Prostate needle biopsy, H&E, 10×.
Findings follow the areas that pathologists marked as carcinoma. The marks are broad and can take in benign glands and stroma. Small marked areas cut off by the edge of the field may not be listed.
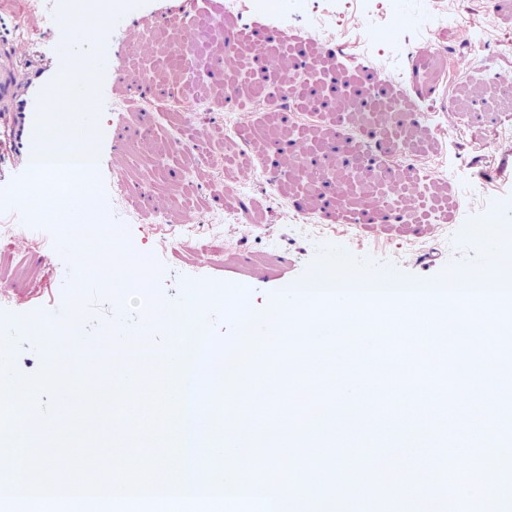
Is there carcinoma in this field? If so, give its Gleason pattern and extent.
Benign prostatic tissue; no carcinoma.